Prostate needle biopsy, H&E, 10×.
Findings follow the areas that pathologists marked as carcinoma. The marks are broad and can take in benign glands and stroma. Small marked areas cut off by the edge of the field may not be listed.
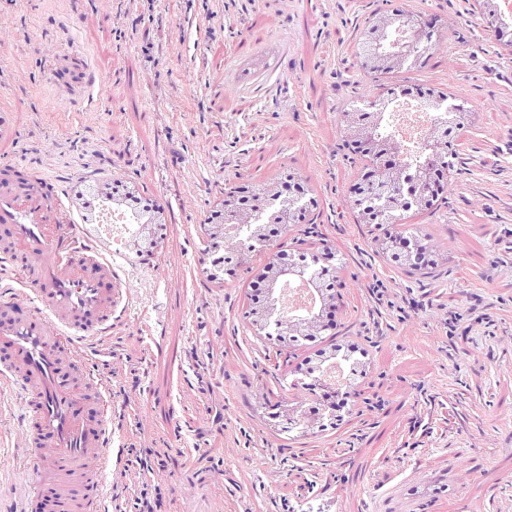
Diagnosis: adenocarcinoma
Gleason pattern 3: about 50% of the tissue